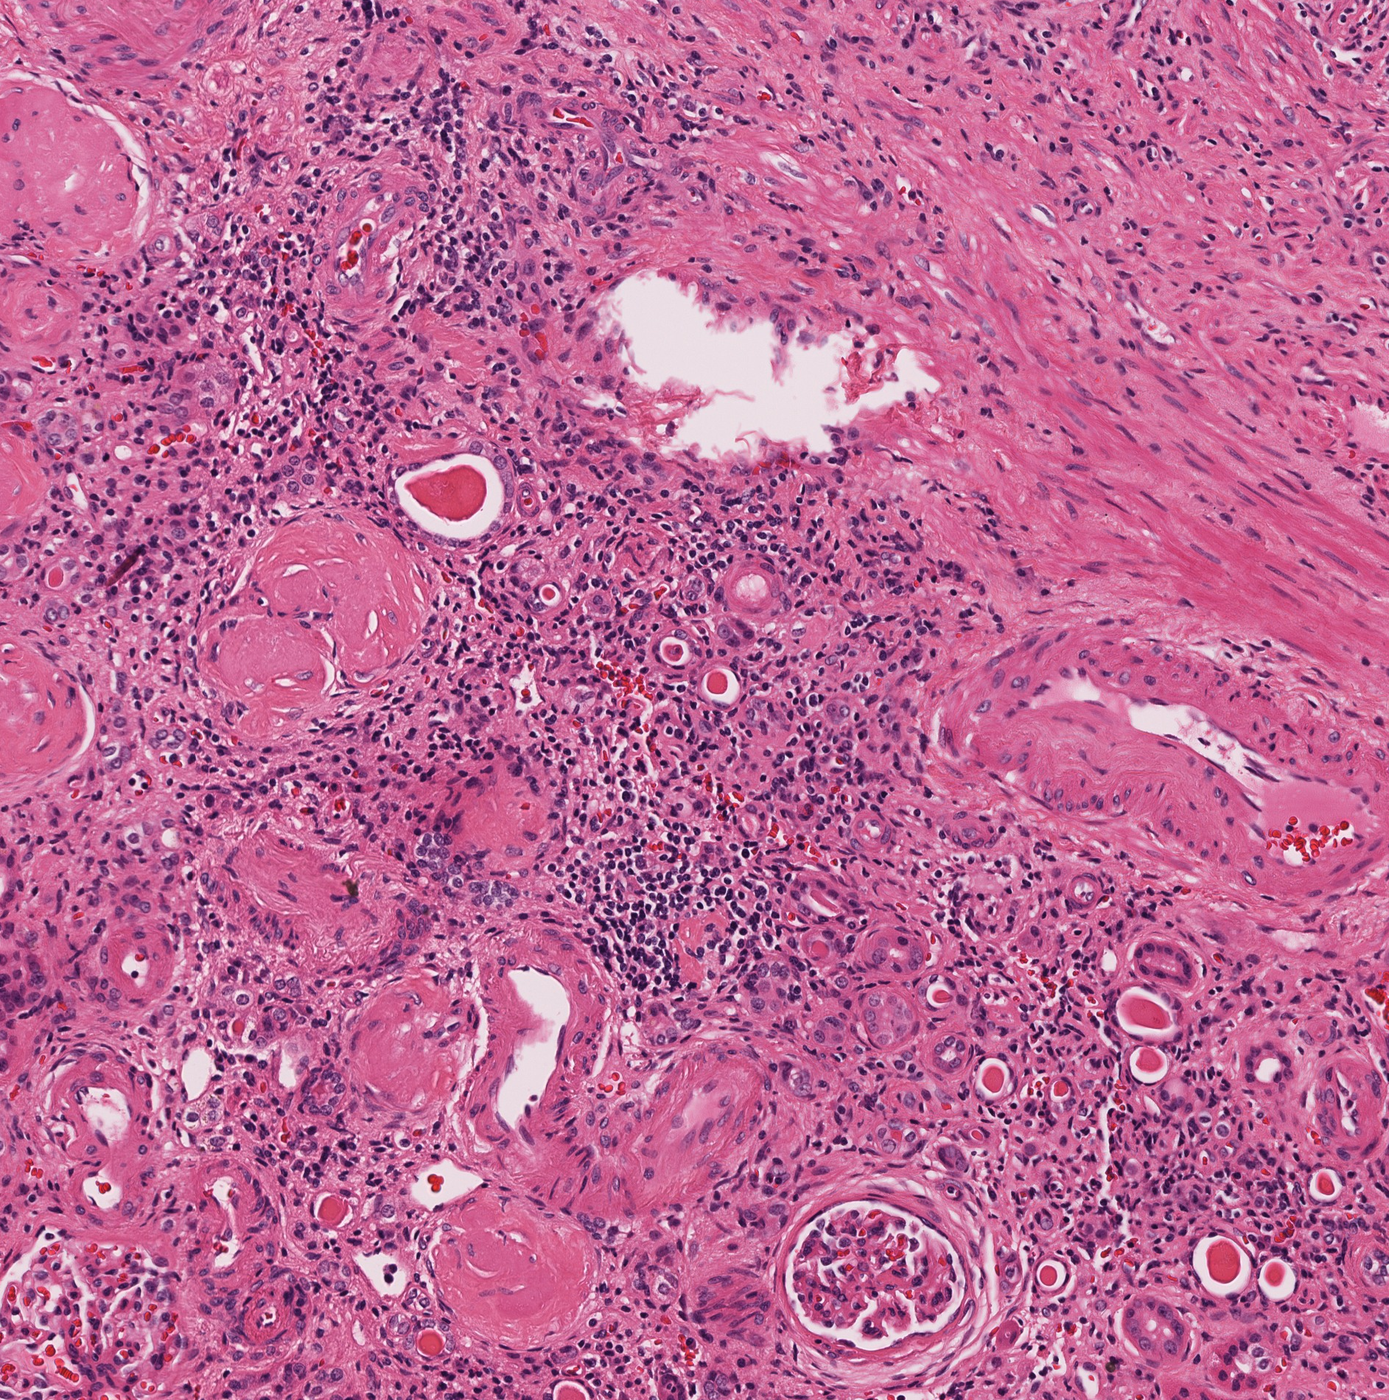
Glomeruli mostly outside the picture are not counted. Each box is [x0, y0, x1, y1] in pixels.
Kidney tissue, hematoxylin and eosin stain.
8 glomeruli: 2 normal and 6 sclerosed, so 75% are sclerosed.
Normal:
- [0, 1218, 185, 1399] (cut by the edge)
- [765, 1185, 999, 1384]
Sclerosed:
- [0, 51, 171, 277] (cut by the edge)
- [0, 626, 111, 800] (cut by the edge)
- [202, 508, 436, 719]
- [347, 973, 468, 1120]
- [423, 1187, 601, 1355]
- [613, 1050, 781, 1211]